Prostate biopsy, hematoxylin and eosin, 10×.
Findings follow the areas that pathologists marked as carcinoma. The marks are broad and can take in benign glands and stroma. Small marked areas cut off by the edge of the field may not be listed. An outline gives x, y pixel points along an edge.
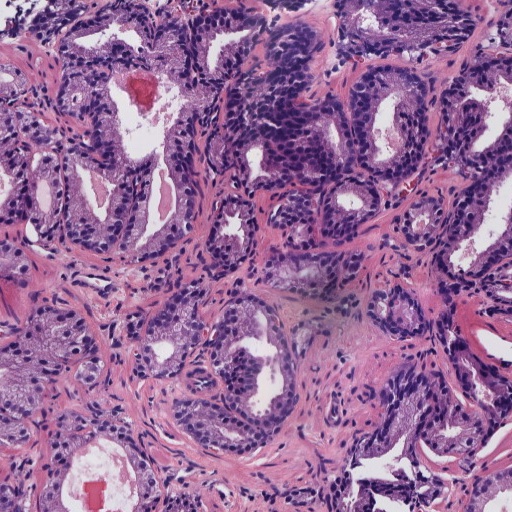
Adenocarcinoma, Gleason pattern 3 in nearly all of the tissue.
Pattern 3:
44,6 36,87 0,60 0,511 207,511 151,443 142,382 178,435 243,459 286,430 313,352 363,320 415,362 260,509 439,511 445,489 453,511 511,511 511,462 484,466 511,431 511,366 478,343 511,322 511,200 491,225 511,187 511,0 484,19 337,0 317,23 330,0